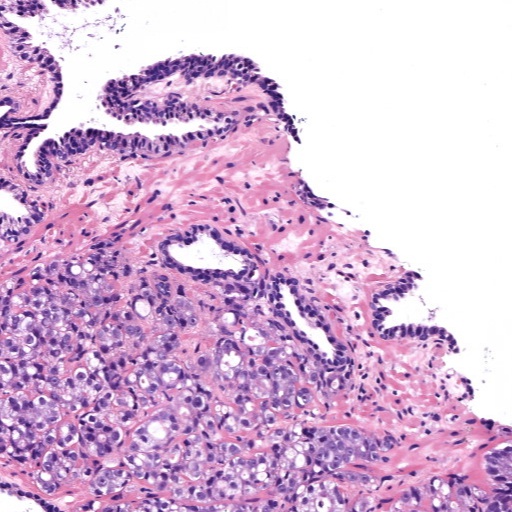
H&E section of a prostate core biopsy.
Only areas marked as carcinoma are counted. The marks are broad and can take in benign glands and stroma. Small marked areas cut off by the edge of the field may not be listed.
Diagnosis: prostatic adenocarcinoma
Gleason pattern 4: about 40% of the tissue
No cribriform glands.